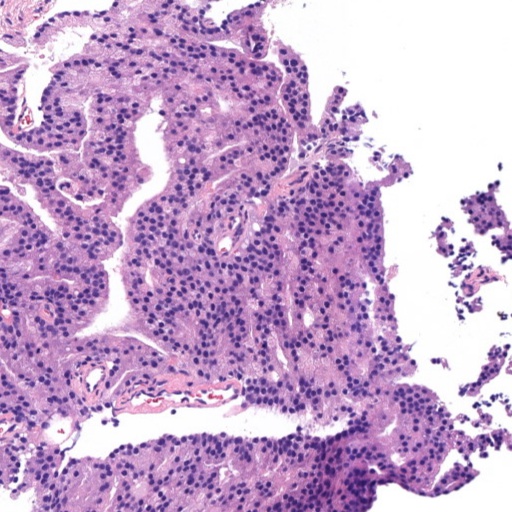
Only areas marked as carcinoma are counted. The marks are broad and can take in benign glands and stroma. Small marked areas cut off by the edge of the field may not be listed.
H&E section of a prostate core biopsy.
Diagnosis: adenocarcinoma
Gleason pattern 4: about 85% of the tissue